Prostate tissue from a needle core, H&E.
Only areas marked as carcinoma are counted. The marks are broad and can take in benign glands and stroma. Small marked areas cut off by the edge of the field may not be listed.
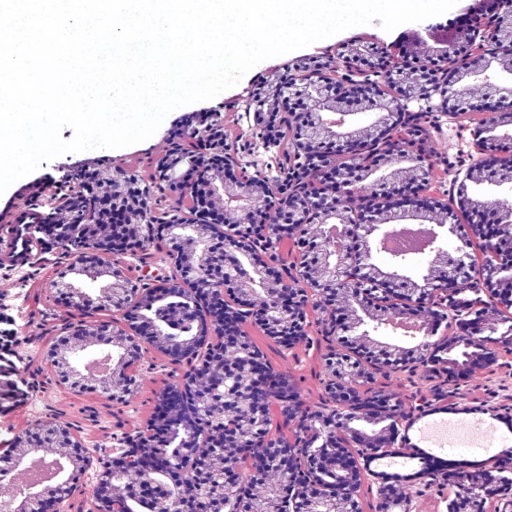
Adenocarcinoma of the prostate, Gleason pattern 4 in about 20% and pattern 3 in about 10% of the tissue.